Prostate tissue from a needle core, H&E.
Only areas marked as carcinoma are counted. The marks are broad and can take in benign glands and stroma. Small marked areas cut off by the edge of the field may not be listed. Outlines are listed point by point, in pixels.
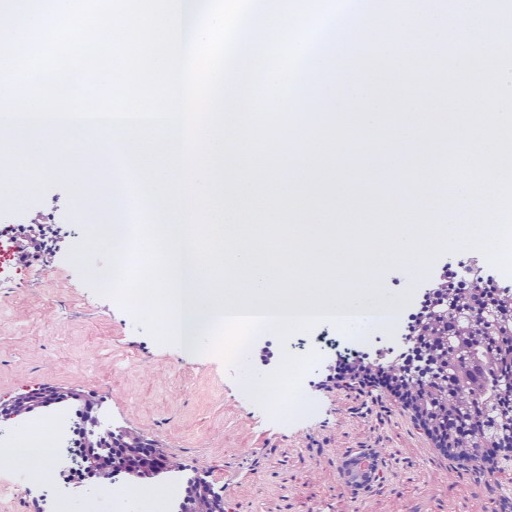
Prostatic adenocarcinoma, Gleason pattern 4 in about 35% of the tissue.
There is a cribriform component.
Pattern 4:
98,392 68,383 12,392 0,397 0,432 6,429 6,424 10,421 29,415 36,410 48,409 61,402 79,401 80,399 87,407 86,417 90,417 99,404
69,467 69,474 76,480 90,481 111,477 123,471 160,470 191,473 195,476 195,482 184,498 182,511 227,511 220,495 203,471 161,451 152,440 125,423 108,423 89,447 81,440
456,271 420,296 389,362 366,370 348,352 334,351 308,388 323,399 377,394 416,426 441,463 458,471 492,468 495,511 511,511 503,448 511,445 511,291